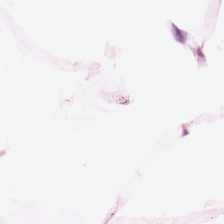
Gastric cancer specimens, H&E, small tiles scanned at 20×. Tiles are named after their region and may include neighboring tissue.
Tissue class: adipose tissue.
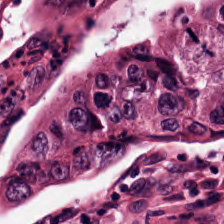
Tissue class: tumor epithelium.
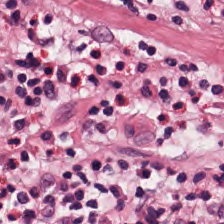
Tissue class: lymphocyte aggregate.
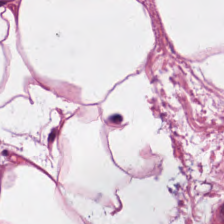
Tissue class: adipose tissue.
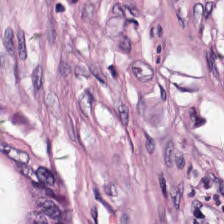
Tissue class: stroma.
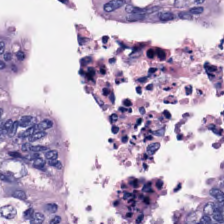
Tissue class: debris.